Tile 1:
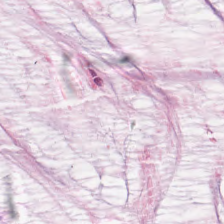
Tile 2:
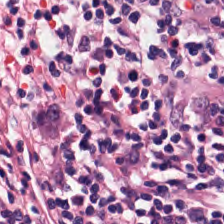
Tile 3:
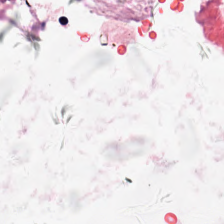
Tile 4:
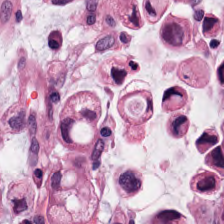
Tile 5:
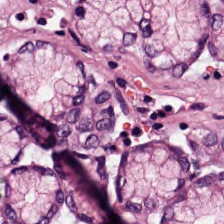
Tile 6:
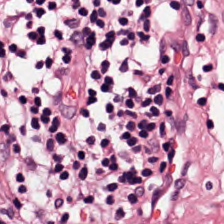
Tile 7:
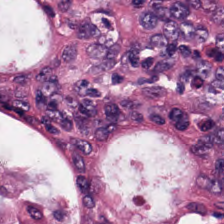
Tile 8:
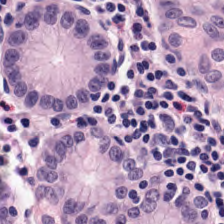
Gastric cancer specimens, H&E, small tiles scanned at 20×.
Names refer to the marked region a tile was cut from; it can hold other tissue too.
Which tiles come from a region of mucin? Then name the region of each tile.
Tiles 1 and 3.
Tile 1: mucin.
Tile 2: lymphocyte aggregate.
Tile 3: mucin.
Tile 4: tumor epithelium.
Tile 5: normal gastric mucosa.
Tile 6: lymphocyte aggregate.
Tile 7: tumor epithelium.
Tile 8: normal gastric mucosa.